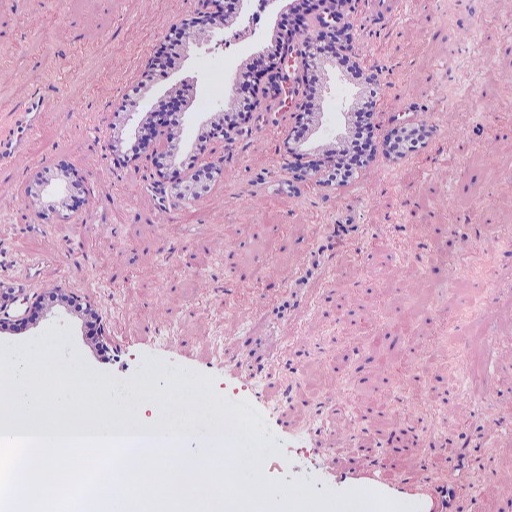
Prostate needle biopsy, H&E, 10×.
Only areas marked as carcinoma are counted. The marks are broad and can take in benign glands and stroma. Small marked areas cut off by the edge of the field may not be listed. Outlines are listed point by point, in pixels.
Benign prostatic tissue; no carcinoma.